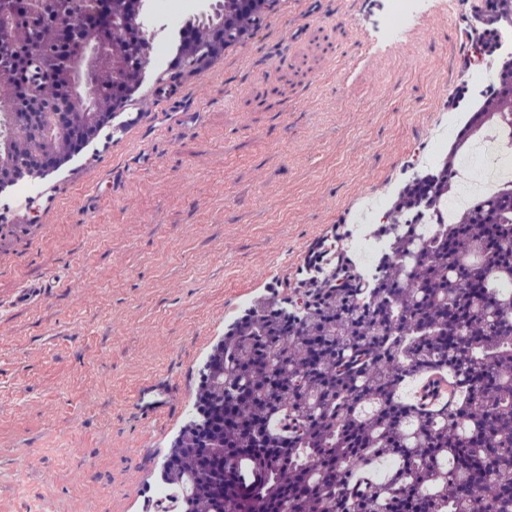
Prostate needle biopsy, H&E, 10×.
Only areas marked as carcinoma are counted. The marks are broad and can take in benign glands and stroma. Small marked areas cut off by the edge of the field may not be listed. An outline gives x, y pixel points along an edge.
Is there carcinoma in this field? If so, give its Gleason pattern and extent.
Yes: prostatic adenocarcinoma, Gleason pattern 4.
Pattern 4 in about 45% of the tissue.
Cribriform glands are present.
Pattern 4:
142,0 0,0 0,192 55,176 136,94 147,60
511,0 479,0 482,43 508,69 468,133 333,229 199,370 162,479 170,505 511,511 511,176 444,211 467,144 511,151